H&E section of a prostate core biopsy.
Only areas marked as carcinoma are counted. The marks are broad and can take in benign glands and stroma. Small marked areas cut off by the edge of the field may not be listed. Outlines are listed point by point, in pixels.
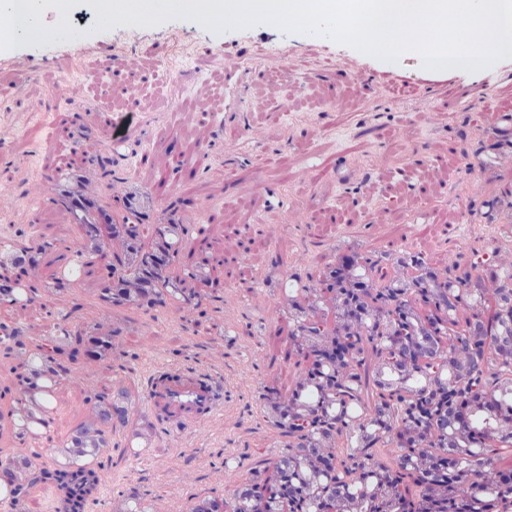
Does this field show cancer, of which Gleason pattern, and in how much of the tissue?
Yes: prostatic adenocarcinoma, Gleason pattern 4.
Pattern 4 in about 65% of the tissue.
Pattern 4:
511,105 465,146 499,178 474,238 418,219 380,234 344,148 329,177 360,245 287,263 262,251 265,221 224,207 144,241 130,148 71,113 51,135 67,239 0,240 0,511 511,511